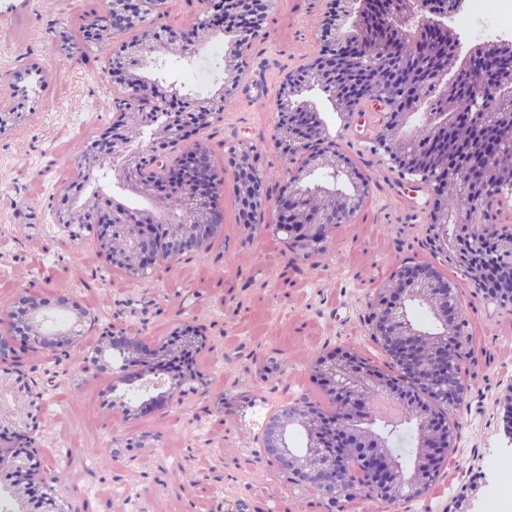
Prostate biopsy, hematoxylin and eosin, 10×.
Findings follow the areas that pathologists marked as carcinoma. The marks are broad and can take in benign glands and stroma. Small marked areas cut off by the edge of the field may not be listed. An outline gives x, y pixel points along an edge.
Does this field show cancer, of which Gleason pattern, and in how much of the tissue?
Yes: adenocarcinoma of the prostate, Gleason pattern 3.
Pattern 3 in about 5% of the tissue.
Pattern 3:
0,331 0,362 8,364 92,342 89,367 93,372 120,376 104,388 100,400 106,411 119,412 122,423 150,416 175,401 178,392 188,397 219,380 201,372 200,354 213,335 212,328 181,323 163,331 152,346 145,345 143,337 132,337 130,330 98,336 93,332 100,317 66,293 22,293 11,301 7,329